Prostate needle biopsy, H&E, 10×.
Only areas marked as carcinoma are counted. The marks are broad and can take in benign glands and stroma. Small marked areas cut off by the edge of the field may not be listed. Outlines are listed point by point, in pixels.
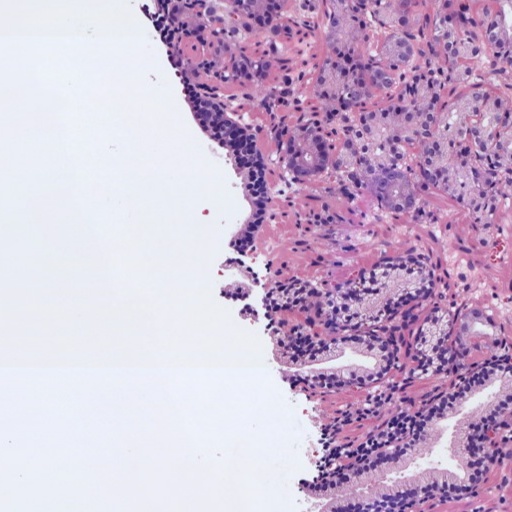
Diagnosis: adenocarcinoma
Gleason pattern 4: about 45% of the tissue
Pattern 4:
(200, 0) (207, 64) (263, 113) (314, 210) (386, 241) (446, 235) (511, 327) (511, 0)